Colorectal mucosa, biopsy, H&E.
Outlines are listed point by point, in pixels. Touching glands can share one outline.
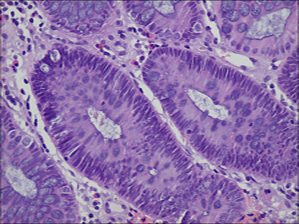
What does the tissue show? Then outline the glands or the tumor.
Low-grade dysplasia (intraepithelial neoplasia).
Glands:
0,106 0,223 79,223 52,161 35,142 14,133
34,65 38,108 59,147 88,178 148,213 181,216 182,223 231,223 242,210 233,184 196,176 125,74 67,47 48,51
42,1 53,22 81,34 87,34 91,29 100,26 105,19 109,6 115,2 115,0
126,0 132,15 141,24 147,25 150,31 184,40 193,38 199,32 199,25 195,22 199,16 191,0
152,51 144,81 208,157 277,179 295,174 298,122 282,105 273,107 258,85 227,66 169,47
222,0 222,29 237,48 274,55 287,49 291,35 298,31 298,0
298,48 288,58 283,67 283,73 279,78 280,82 288,90 294,101 298,98